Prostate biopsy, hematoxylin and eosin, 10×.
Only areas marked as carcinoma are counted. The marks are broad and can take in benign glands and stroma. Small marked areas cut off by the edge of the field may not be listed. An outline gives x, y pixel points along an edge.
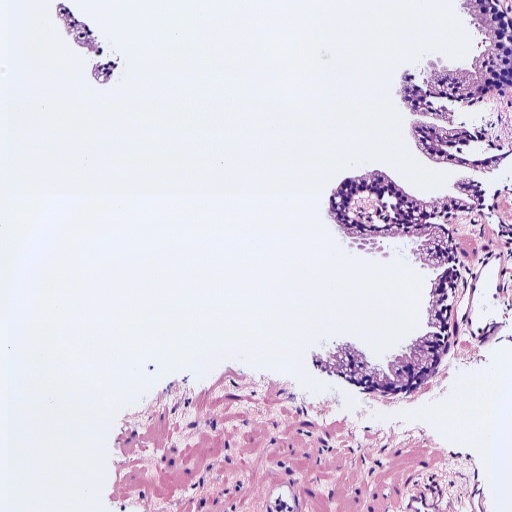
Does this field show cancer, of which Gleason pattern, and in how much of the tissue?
No carcinoma. Benign prostate.